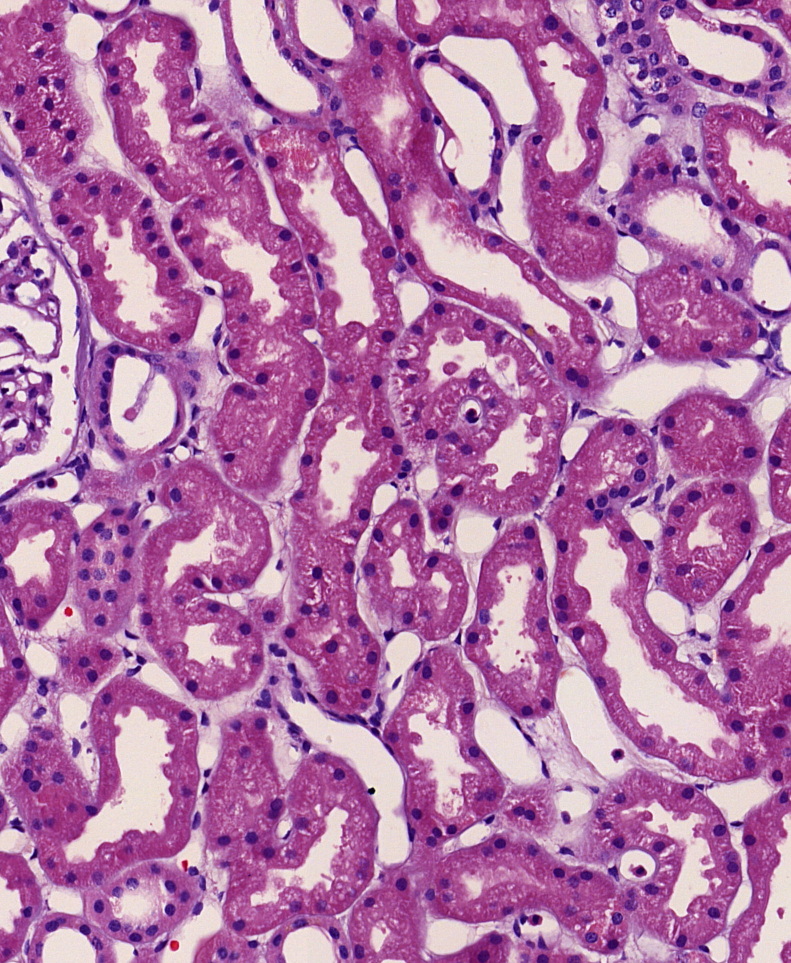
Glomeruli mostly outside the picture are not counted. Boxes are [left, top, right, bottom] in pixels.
Renal histology.
No whole glomerulus in this field.